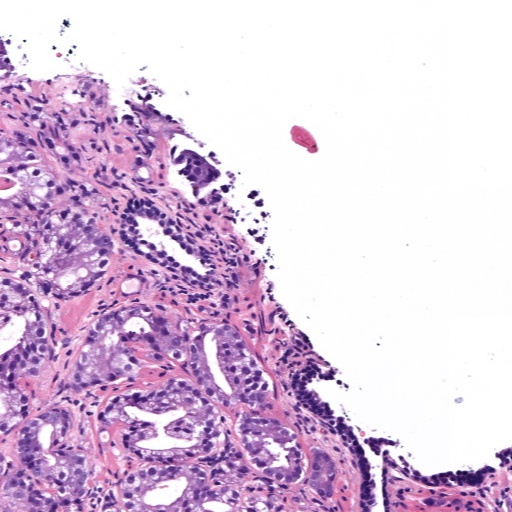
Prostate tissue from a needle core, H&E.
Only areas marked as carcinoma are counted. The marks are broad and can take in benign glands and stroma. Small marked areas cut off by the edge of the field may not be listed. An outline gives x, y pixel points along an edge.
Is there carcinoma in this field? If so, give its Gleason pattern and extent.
Yes: adenocarcinoma of the prostate, Gleason pattern 3.
Pattern 3 in about 45% of the tissue.
Pattern 3:
(0, 268) (0, 442) (64, 509) (356, 511) (296, 393) (270, 391) (248, 321) (202, 322) (184, 349) (160, 302) (82, 312)